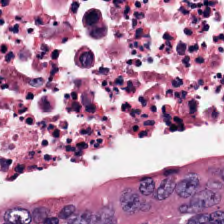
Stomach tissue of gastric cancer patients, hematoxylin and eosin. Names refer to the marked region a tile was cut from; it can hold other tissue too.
Debris.
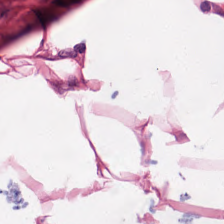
Adipose tissue.
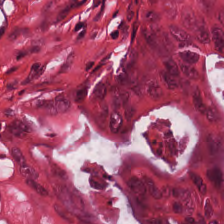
Tumor epithelium.
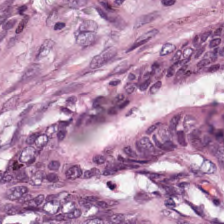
Tumor epithelium.